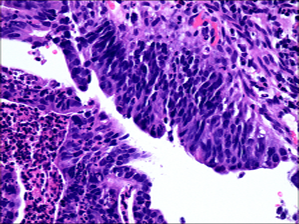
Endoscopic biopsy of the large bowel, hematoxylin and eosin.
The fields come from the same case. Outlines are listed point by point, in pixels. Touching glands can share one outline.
Tumor epithelium in the picture above:
(0, 0) (2, 5) (34, 12) (29, 16) (0, 10) (0, 38) (18, 35) (13, 31) (47, 29) (45, 36) (24, 41) (36, 47) (52, 40) (63, 51) (71, 76) (82, 90) (94, 70) (104, 93) (115, 97) (117, 110) (150, 135) (161, 136) (167, 121) (176, 124) (185, 150) (219, 173) (272, 168) (286, 158) (283, 147) (270, 148) (263, 137) (249, 137) (254, 114) (246, 120) (245, 105) (238, 105) (236, 115) (232, 102) (223, 107) (218, 90) (221, 74) (207, 59) (196, 59) (185, 47) (169, 56) (164, 43) (142, 41) (130, 55) (112, 21) (105, 19) (76, 39) (85, 58) (82, 64) (69, 41) (72, 24) (63, 15) (68, 10) (66, 0)
(0, 66) (0, 97) (46, 112) (57, 106) (66, 109) (80, 105) (72, 87) (63, 89) (54, 80) (45, 81) (31, 74) (14, 78) (11, 68)
(0, 163) (0, 223) (13, 223) (20, 205) (19, 186) (14, 170)
(72, 116) (66, 138) (54, 159) (68, 184) (55, 223) (122, 223) (116, 208) (117, 193) (104, 181) (112, 172) (124, 175) (137, 187) (133, 202) (135, 223) (166, 223) (158, 210) (149, 208) (151, 184) (144, 174) (127, 164) (139, 154) (131, 146) (115, 144) (117, 134) (109, 130) (105, 114) (99, 114) (101, 123) (93, 131) (90, 127) (95, 108)
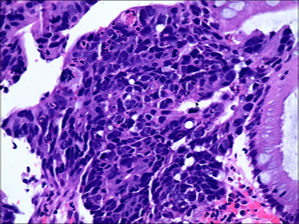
Tumor epithelium in the picture above:
(0, 89) (6, 92) (25, 70) (15, 36) (20, 28) (30, 24) (40, 56) (56, 58) (68, 37) (62, 31) (74, 26) (96, 0) (0, 0)
(0, 202) (0, 223) (13, 223) (14, 214) (18, 211) (17, 209) (9, 204)
(3, 120) (41, 158) (43, 185) (63, 186) (90, 162) (80, 191) (93, 223) (191, 223) (198, 202) (224, 193) (216, 157) (243, 132) (263, 197) (282, 223) (298, 223) (298, 180) (279, 147) (283, 102) (298, 89) (288, 25) (225, 34) (214, 0) (131, 7) (85, 33) (54, 89)
This is colorectal adenocarcinoma.